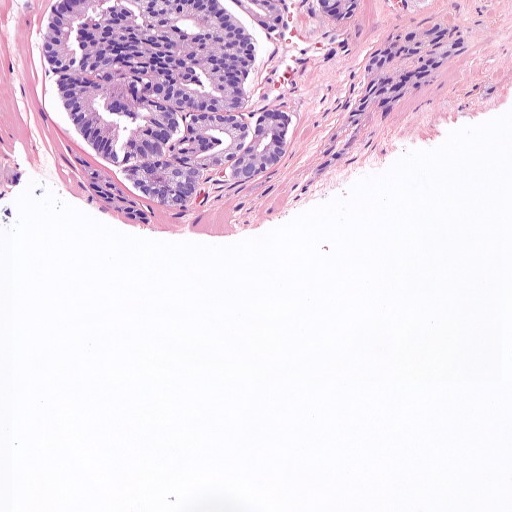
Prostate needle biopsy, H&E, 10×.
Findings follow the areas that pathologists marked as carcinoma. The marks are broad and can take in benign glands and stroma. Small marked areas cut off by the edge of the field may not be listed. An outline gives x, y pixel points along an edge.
Diagnosis: adenocarcinoma of the prostate
Gleason pattern 4: about 50% of the tissue
Cribriform glands are present.
Pattern 4:
54,0 38,60 70,138 132,198 189,213 258,185 292,149 295,117 259,103 289,0
310,0 315,21 336,42 345,43 360,23 363,0